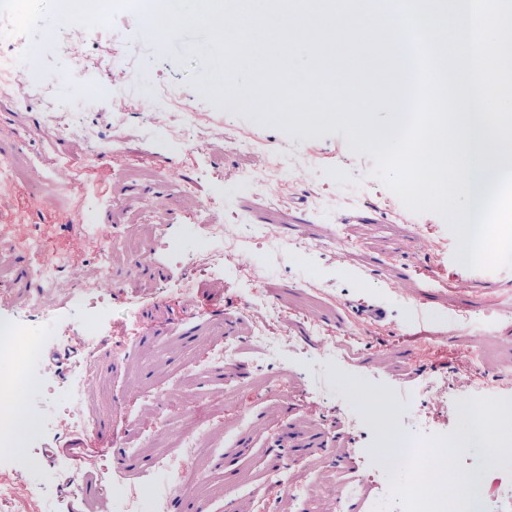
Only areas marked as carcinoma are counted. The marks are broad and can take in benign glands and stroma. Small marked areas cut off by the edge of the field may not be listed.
Prostate tissue from a needle core, H&E.
Benign prostatic tissue; no carcinoma.